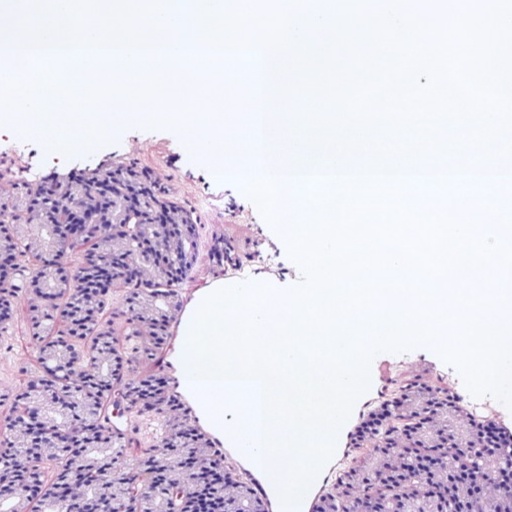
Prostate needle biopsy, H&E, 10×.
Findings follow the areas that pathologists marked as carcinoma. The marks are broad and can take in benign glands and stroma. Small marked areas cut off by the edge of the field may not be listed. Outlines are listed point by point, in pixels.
Adenocarcinoma of the prostate, Gleason pattern 4 in nearly all of the tissue.
No cribriform glands.
Pattern 4:
0,132 0,511 275,511 182,392 176,351 198,292 293,281 282,249 166,135 35,172 39,151
511,420 488,399 468,407 454,370 436,362 361,413 305,511 511,511